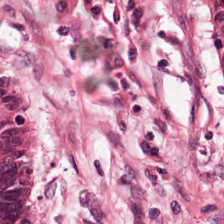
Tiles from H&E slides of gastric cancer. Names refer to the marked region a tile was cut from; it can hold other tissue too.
Stroma.
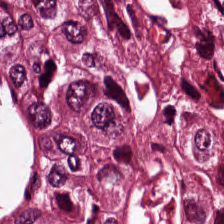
Tumor epithelium.
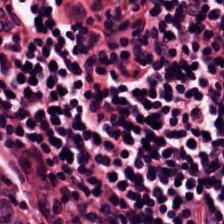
Lymphocyte aggregate.
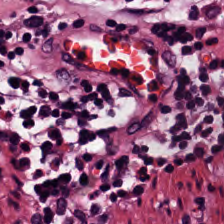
Lymphocyte aggregate.